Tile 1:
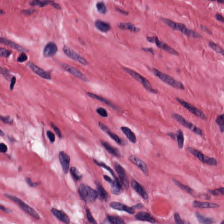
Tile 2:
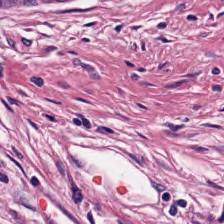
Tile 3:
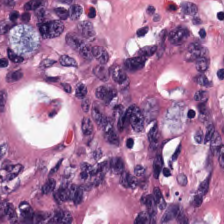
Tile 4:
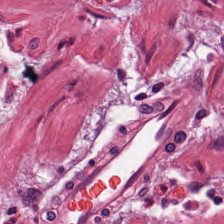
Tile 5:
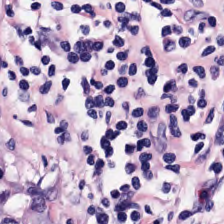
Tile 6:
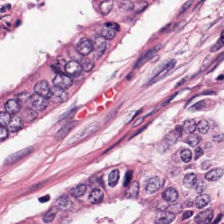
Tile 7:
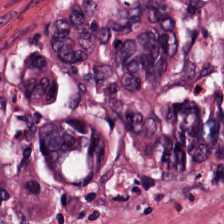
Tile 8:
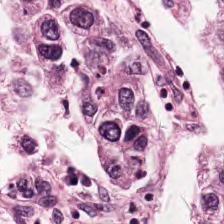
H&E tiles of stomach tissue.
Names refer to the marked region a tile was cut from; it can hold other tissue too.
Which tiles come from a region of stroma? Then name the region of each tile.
Tile 2.
Tile 1: smooth muscle.
Tile 2: stroma.
Tile 3: tumor epithelium.
Tile 4: smooth muscle.
Tile 5: lymphocyte aggregate.
Tile 6: tumor epithelium.
Tile 7: tumor epithelium.
Tile 8: tumor epithelium.